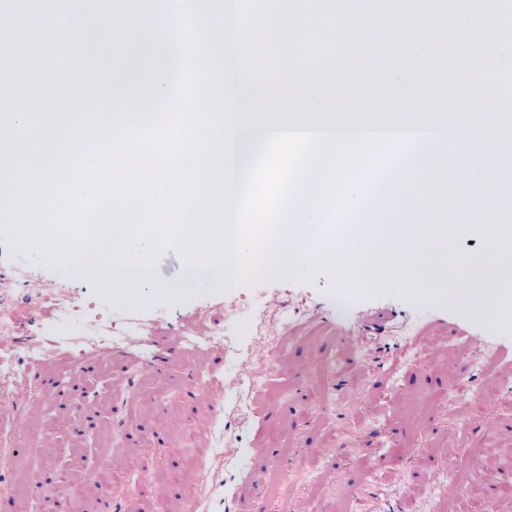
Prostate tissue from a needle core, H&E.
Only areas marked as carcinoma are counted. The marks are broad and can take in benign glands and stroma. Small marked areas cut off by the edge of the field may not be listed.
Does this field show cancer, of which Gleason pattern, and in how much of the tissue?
Benign prostatic tissue; no carcinoma.